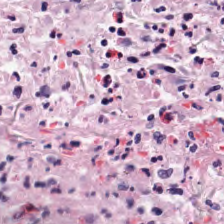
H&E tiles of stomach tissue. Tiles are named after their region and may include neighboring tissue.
Region of debris.
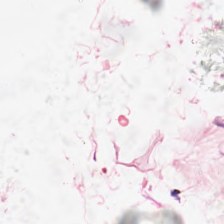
Region of mucin.
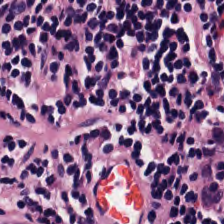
Region of lymphocyte aggregate.
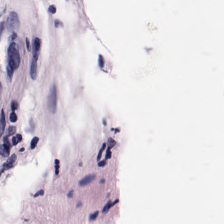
Region of mucin.